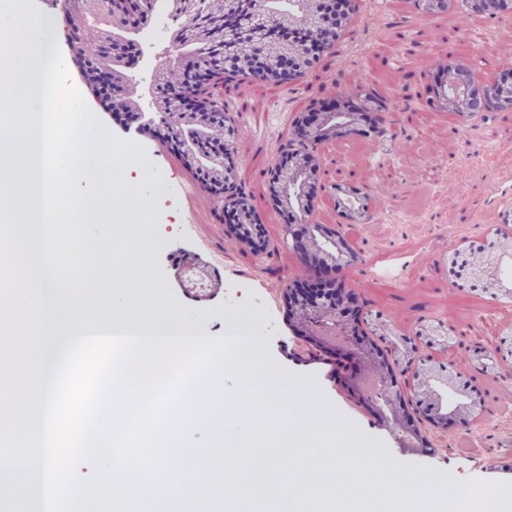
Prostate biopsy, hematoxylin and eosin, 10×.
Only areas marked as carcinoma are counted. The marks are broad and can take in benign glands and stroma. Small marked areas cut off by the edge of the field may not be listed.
Diagnosis: adenocarcinoma of the prostate
Gleason pattern 3: about 35% of the tissue